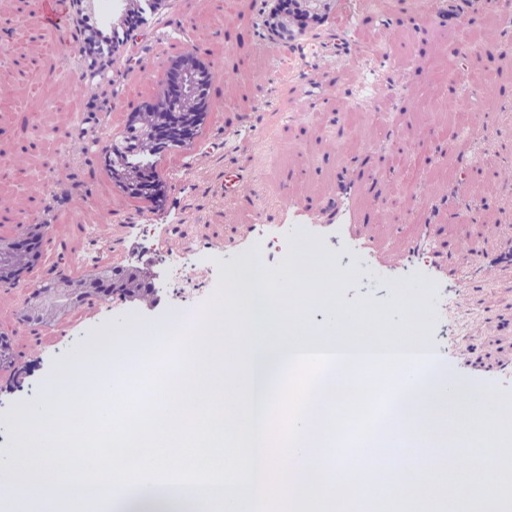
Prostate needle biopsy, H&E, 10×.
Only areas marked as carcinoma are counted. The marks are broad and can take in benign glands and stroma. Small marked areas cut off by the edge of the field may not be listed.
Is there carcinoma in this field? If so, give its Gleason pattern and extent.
Yes: adenocarcinoma of the prostate, Gleason pattern 3.
Pattern 3 in about 15% of the tissue.